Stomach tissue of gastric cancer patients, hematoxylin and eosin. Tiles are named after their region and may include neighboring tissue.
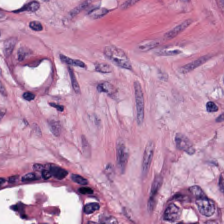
Tissue type: stroma.
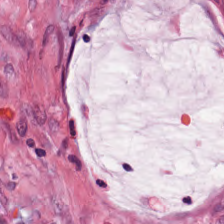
Tissue type: mucin.
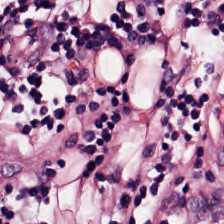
Tissue type: lymphocyte aggregate.
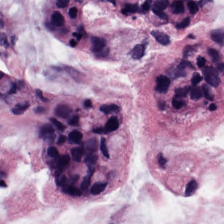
Tissue type: tumor epithelium.